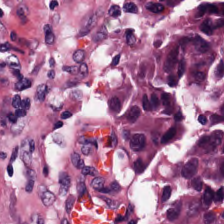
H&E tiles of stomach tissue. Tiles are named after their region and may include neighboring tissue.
Tissue type: tumor epithelium.
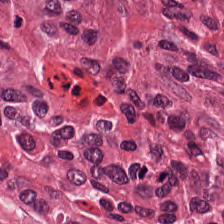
Tissue type: tumor epithelium.
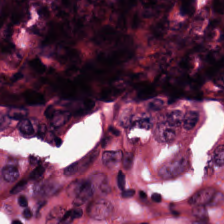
Tissue type: tumor epithelium.
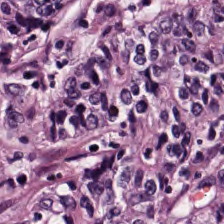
Tissue type: tumor epithelium.
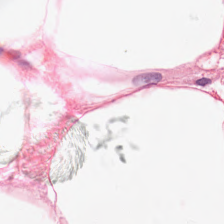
Tissue type: adipose tissue.
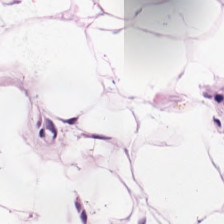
Tissue type: adipose tissue.